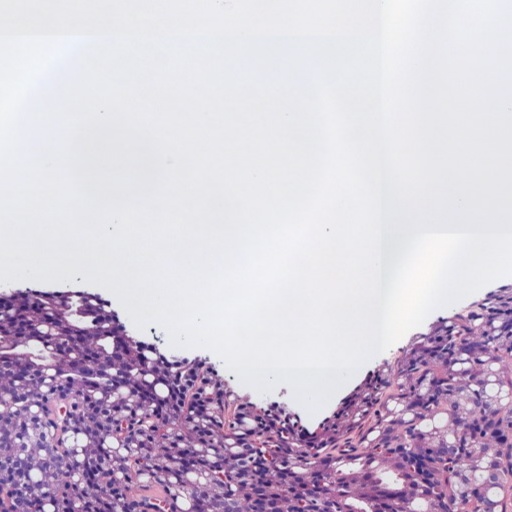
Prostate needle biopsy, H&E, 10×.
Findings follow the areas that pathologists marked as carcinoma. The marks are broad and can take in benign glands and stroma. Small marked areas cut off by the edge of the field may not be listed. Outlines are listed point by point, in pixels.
Diagnosis: adenocarcinoma of the prostate
Gleason pattern 4: about 90% of the tissue
Cribriform pattern: absent.
Pattern 4:
(0, 326) (0, 511) (511, 511) (511, 300) (393, 364) (323, 458) (100, 307) (30, 300)